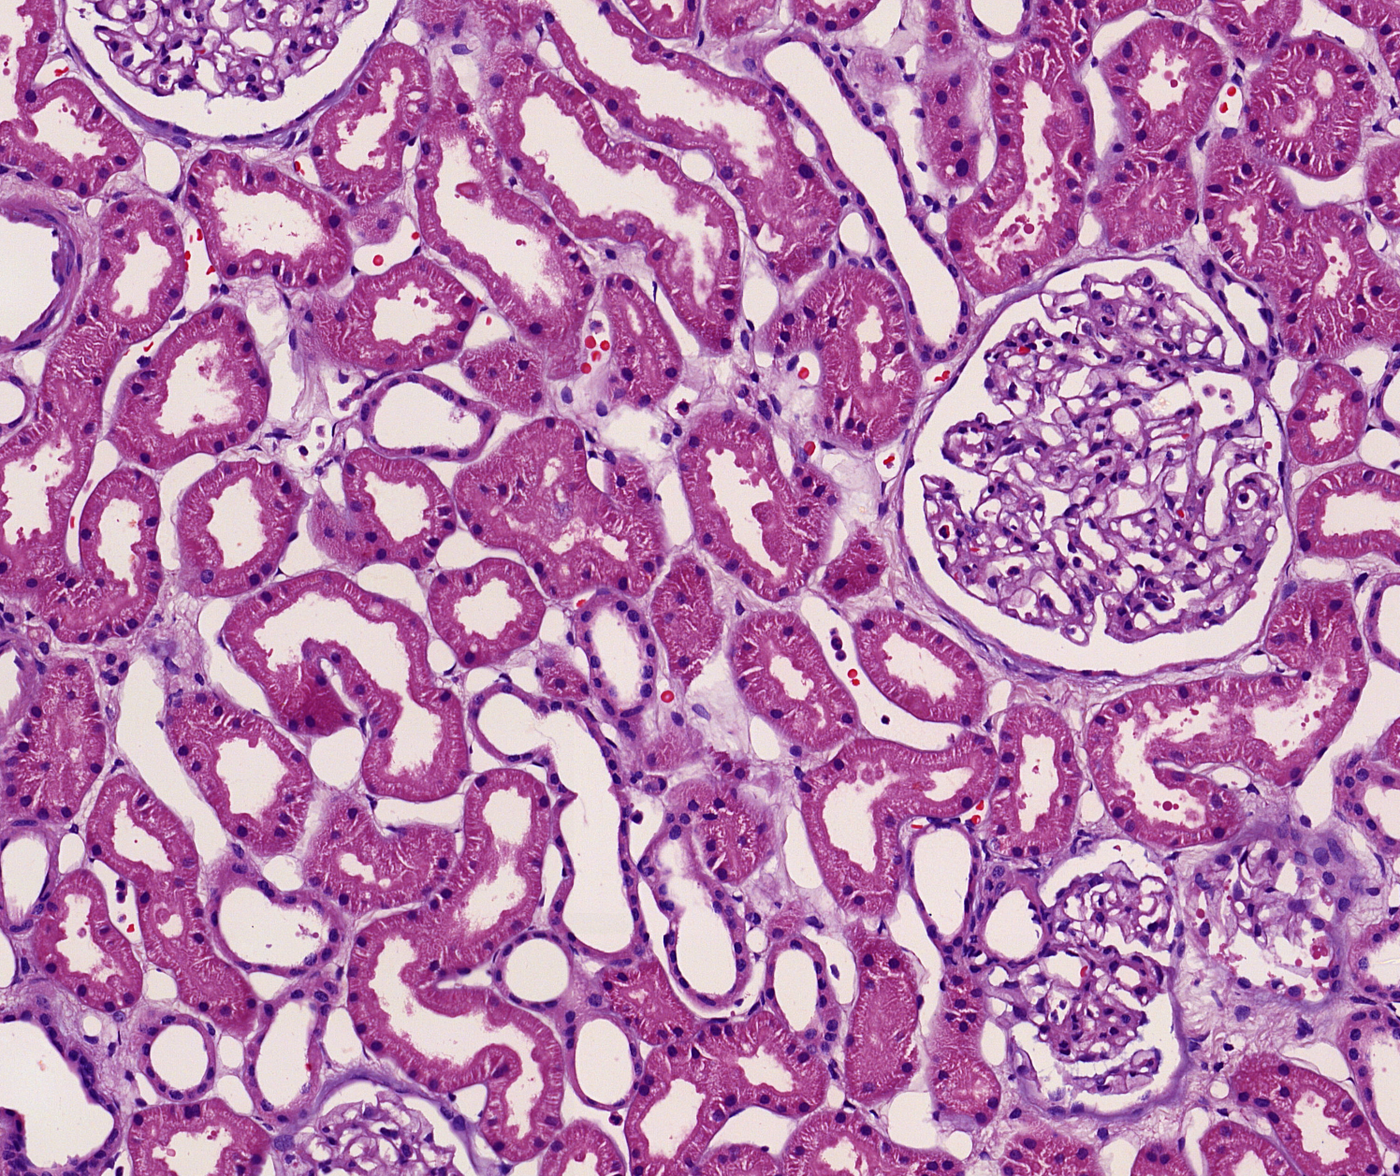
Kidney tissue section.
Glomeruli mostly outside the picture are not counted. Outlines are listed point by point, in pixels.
3 glomeruli, none sclerosed.
Normal:
- 47,0 117,106 200,155 290,125 362,78 419,0 (cut by the edge)
- 1148,242 1032,291 956,353 911,432 895,522 939,608 1104,692 1195,685 1273,635 1301,545 1306,452 1279,364 1230,283
- 1138,843 1112,843 1046,872 1001,934 990,1009 1016,1080 1074,1131 1150,1116 1181,1054 1201,976 1188,899